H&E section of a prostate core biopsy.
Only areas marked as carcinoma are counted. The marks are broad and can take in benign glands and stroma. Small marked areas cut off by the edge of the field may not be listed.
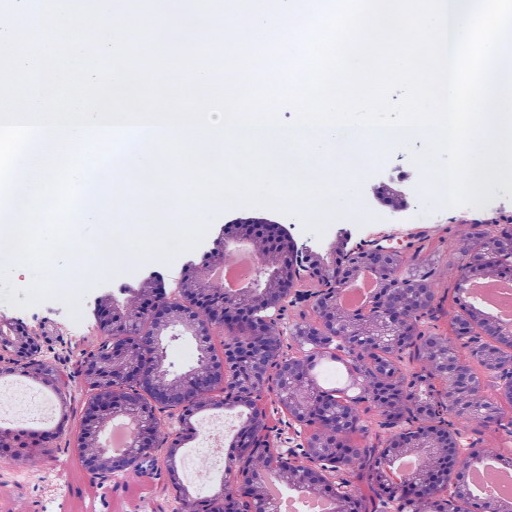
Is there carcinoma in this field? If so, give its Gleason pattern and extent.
Yes: prostatic adenocarcinoma, Gleason pattern 3.
Pattern 3 in about 90% of the tissue.